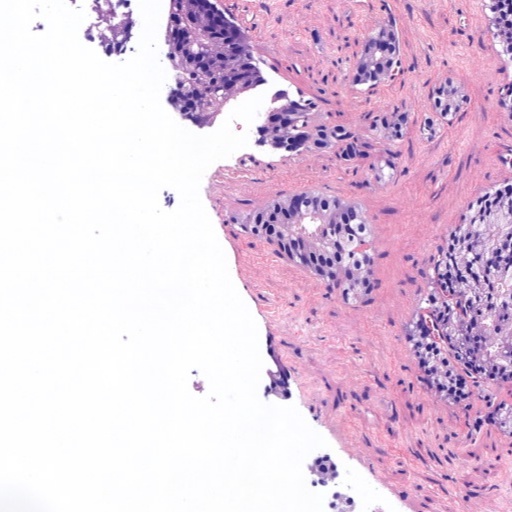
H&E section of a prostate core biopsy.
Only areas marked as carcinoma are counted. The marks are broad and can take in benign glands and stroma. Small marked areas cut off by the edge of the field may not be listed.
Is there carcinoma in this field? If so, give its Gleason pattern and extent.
Yes: adenocarcinoma of the prostate, Gleason pattern 4.
Pattern 4 in about 10% of the tissue.
No cribriform glands.